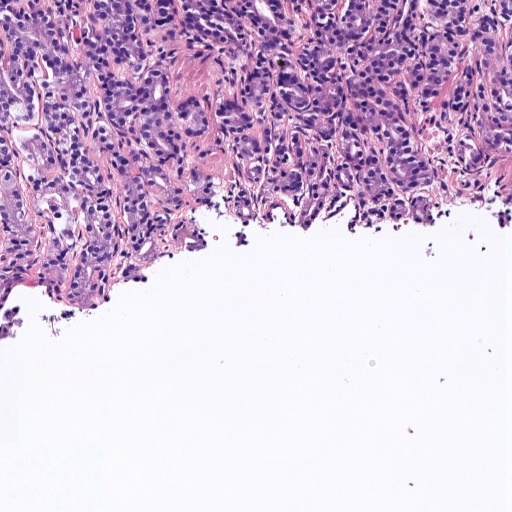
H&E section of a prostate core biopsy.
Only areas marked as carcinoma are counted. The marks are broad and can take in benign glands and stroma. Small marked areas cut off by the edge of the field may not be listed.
Diagnosis: prostatic adenocarcinoma
Gleason pattern 4: nearly all of the tissue